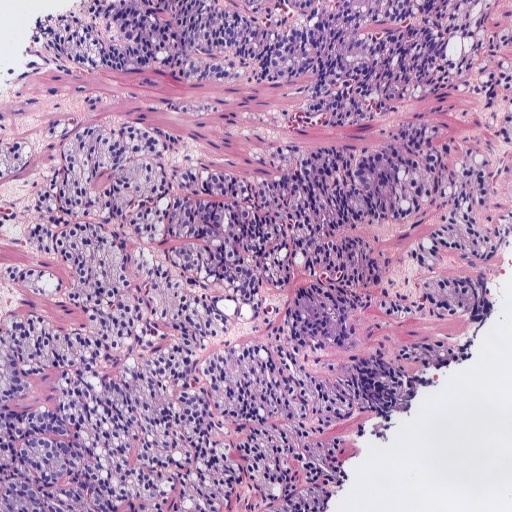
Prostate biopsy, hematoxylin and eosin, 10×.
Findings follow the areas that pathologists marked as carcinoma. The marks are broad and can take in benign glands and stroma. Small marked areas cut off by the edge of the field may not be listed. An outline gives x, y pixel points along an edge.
Adenocarcinoma of the prostate, Gleason pattern 4 in nearly all of the tissue.
Pattern 4:
511,0 122,3 0,137 0,511 315,511 361,385 454,311 511,204